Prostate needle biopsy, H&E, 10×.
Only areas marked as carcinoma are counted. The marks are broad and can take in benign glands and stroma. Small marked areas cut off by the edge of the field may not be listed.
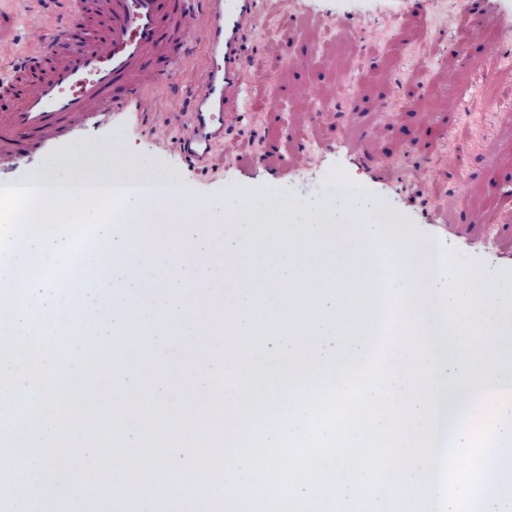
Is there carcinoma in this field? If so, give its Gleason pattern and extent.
No carcinoma. Benign prostate.